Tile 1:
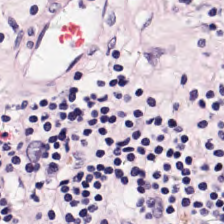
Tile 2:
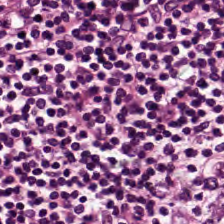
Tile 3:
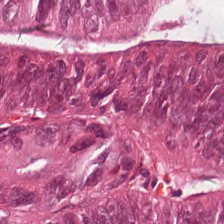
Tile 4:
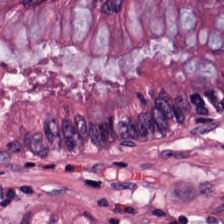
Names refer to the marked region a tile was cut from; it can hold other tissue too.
Stomach tissue of gastric cancer patients, hematoxylin and eosin.
Tile 1: lymphocyte aggregate.
Tile 2: lymphocyte aggregate.
Tile 3: tumor epithelium.
Tile 4: normal mucosa.